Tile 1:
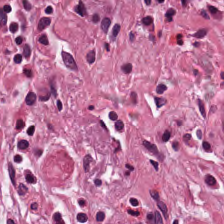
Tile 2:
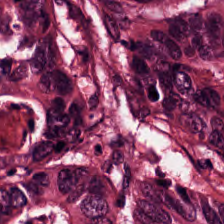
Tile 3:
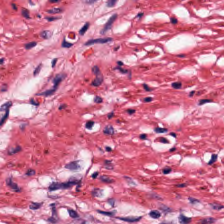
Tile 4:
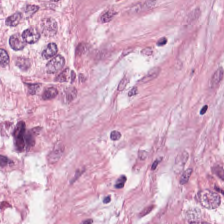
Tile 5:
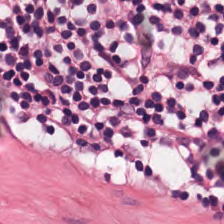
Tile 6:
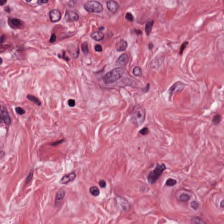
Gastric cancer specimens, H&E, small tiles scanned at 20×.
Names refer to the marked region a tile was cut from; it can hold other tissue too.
Tile 1: stroma.
Tile 2: tumor epithelium.
Tile 3: smooth muscle.
Tile 4: stroma.
Tile 5: lymphocyte aggregate.
Tile 6: stroma.